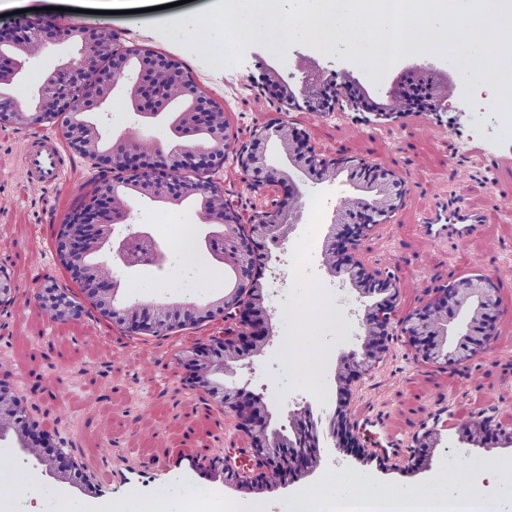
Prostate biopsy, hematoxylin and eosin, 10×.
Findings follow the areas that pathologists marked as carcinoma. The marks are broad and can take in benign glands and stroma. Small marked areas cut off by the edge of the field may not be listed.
No carcinoma. Benign prostate.